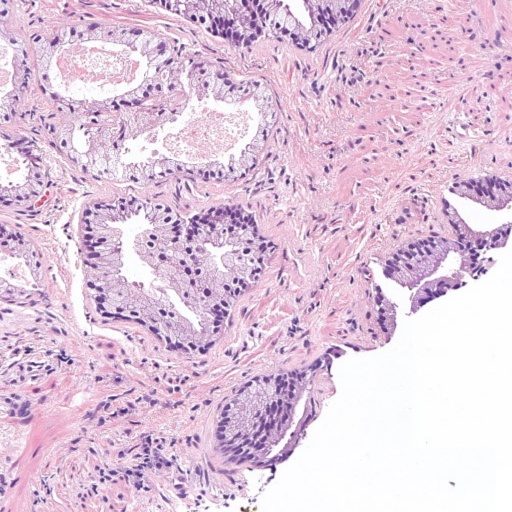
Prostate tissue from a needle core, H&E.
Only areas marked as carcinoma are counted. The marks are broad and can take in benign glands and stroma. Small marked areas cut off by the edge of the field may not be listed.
Adenocarcinoma of the prostate, Gleason pattern 3 in about 25% of the tissue.